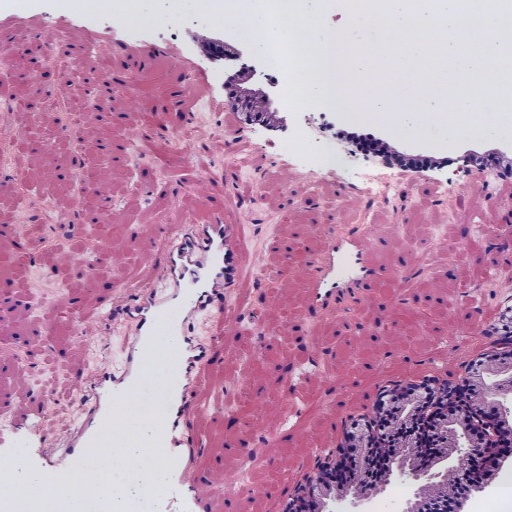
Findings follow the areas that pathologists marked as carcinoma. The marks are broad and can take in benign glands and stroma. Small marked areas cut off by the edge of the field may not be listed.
Prostate tissue from a needle core, H&E.
Benign prostatic tissue; no carcinoma.